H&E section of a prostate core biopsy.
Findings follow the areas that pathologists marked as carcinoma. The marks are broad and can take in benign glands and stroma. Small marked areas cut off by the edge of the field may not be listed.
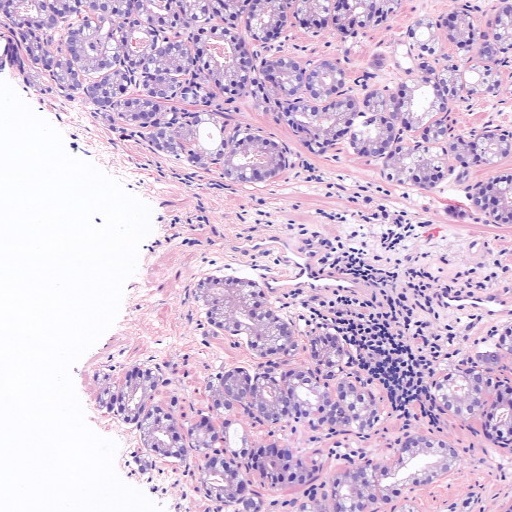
Diagnosis: adenocarcinoma
Gleason pattern 3: about 75% of the tissue